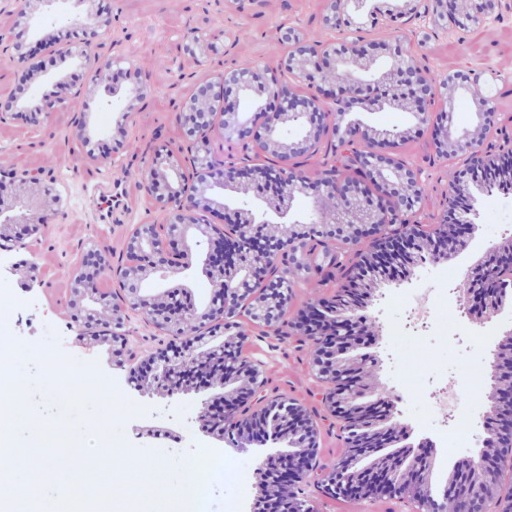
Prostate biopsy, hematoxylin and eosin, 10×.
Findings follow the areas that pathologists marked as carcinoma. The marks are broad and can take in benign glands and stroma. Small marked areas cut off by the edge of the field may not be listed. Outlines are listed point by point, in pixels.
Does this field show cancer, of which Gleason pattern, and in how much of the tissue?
Yes: adenocarcinoma of the prostate, Gleason pattern 3.
Pattern 3 in about 50% of the tissue.
Pattern 3:
0,40 3,136 85,164 142,159 146,193 126,234 80,236 57,278 54,313 86,342 247,315 235,317 290,259 427,210 509,115 488,74 427,60 407,38 428,0 348,0 335,37 214,67 195,86 130,44 121,0 29,0